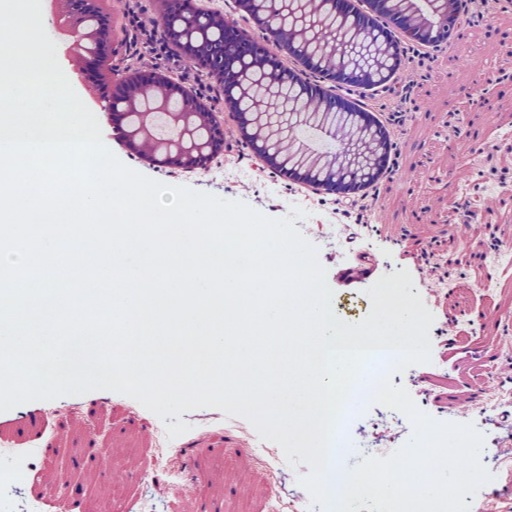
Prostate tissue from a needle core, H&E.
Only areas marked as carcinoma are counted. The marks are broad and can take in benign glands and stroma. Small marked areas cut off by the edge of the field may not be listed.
No carcinoma. Benign prostate.